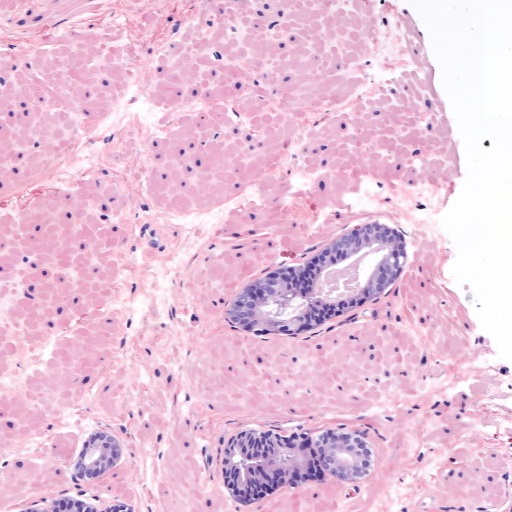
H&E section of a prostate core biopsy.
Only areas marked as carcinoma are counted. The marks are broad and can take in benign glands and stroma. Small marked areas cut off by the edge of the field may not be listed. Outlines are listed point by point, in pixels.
Adenocarcinoma of the prostate, Gleason pattern 3 in about 5% of the tissue.
Pattern 3:
(410, 247) (383, 225) (350, 229) (301, 266) (260, 275) (229, 304) (227, 325) (259, 336) (307, 337) (371, 313) (407, 280)